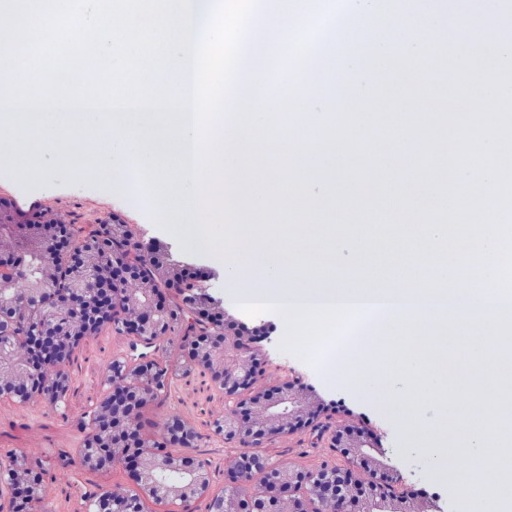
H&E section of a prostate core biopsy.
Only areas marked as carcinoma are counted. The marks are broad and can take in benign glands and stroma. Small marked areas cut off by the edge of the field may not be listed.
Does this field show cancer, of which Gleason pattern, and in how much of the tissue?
Yes: adenocarcinoma, Gleason pattern 4.
Pattern 4 in about 90% of the tissue.